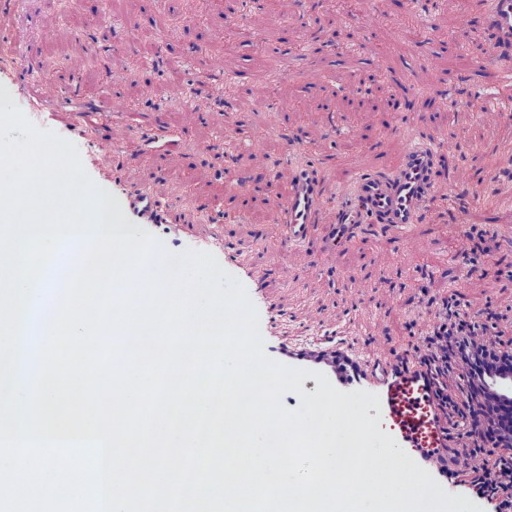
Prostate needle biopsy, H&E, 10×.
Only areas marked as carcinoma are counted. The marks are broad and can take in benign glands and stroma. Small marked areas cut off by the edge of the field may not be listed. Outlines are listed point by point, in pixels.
No carcinoma. Benign prostate.